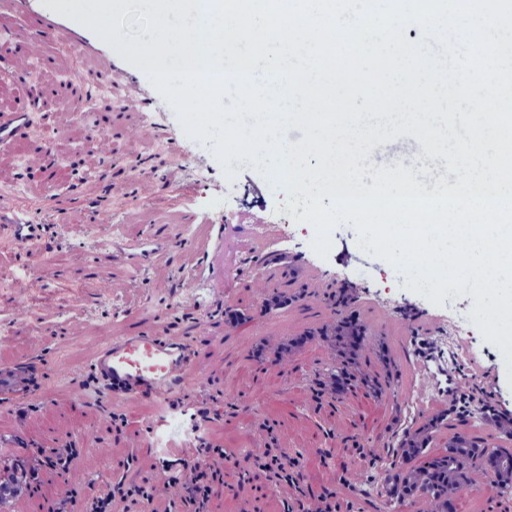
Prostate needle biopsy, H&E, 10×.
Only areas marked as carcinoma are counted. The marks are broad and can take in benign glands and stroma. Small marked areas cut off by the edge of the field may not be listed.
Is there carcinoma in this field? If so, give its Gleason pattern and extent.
Yes: adenocarcinoma of the prostate, Gleason pattern 5.
Pattern 5 in about 5% of the tissue.